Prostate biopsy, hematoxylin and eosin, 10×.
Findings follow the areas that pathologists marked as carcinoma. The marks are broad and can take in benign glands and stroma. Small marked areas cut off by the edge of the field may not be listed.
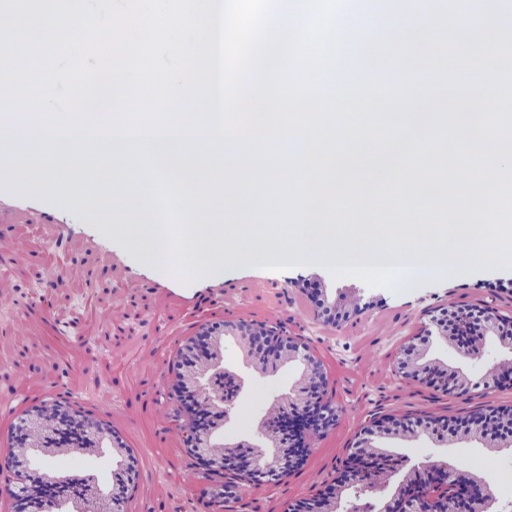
No carcinoma. Benign prostate.